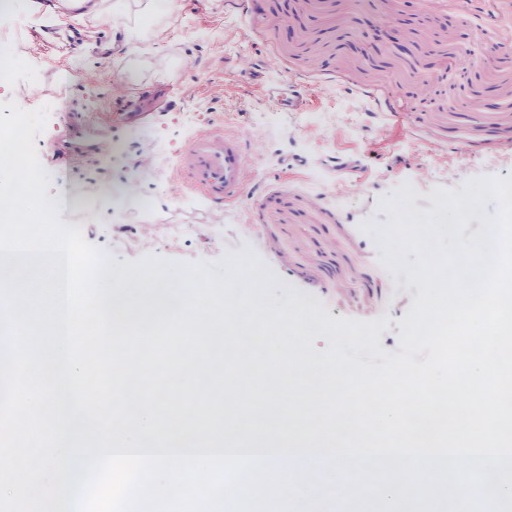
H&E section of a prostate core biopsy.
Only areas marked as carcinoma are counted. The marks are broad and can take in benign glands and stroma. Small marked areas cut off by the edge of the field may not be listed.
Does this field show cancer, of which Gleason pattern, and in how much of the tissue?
Benign prostatic tissue; no carcinoma.